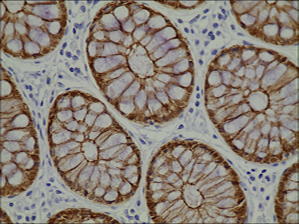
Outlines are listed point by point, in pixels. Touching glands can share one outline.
Colorectal biopsy, H&E, 400×.
Diagnosis: normal colorectal mucosa.
Crypts:
0,0 0,49 15,56 35,58 55,47 65,24 63,0
0,65 0,196 14,196 35,177 37,144 27,107
47,221 47,223 118,223 104,214 67,208 54,214
60,94 50,108 48,140 63,179 91,199 126,200 140,178 137,148 99,100 78,91
112,0 94,19 87,38 87,58 99,88 130,119 152,123 178,115 187,104 193,76 181,34 165,16 134,0
153,156 146,199 154,223 246,223 236,175 207,145 185,139 164,145
158,0 161,3 187,8 192,8 196,4 203,1 203,0
218,52 208,66 205,104 230,147 261,163 297,149 298,67 265,48 234,45
230,0 239,24 251,34 276,44 298,44 298,0
298,163 287,168 279,182 275,196 279,223 298,223